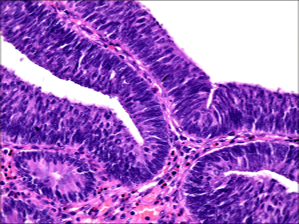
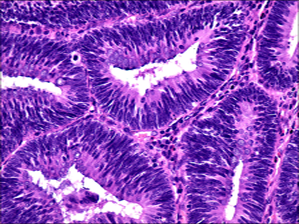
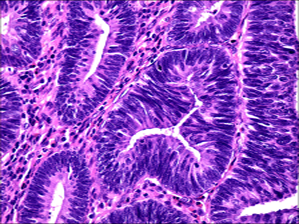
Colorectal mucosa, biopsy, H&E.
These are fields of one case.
Impression: high-grade dysplasia (intraepithelial neoplasia).